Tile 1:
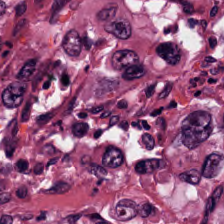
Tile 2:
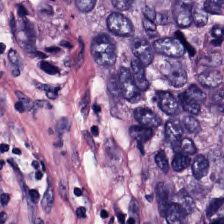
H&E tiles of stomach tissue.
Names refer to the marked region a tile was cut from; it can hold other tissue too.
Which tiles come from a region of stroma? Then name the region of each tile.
None of them.
Tile 1: tumor epithelium.
Tile 2: tumor epithelium.